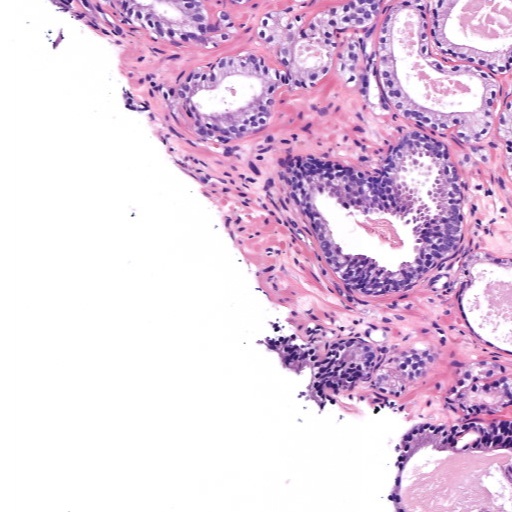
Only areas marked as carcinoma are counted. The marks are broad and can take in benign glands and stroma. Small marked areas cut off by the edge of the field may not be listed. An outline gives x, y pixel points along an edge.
Prostate biopsy, hematoxylin and eosin, 10×.
Adenocarcinoma of the prostate, Gleason pattern 3 in about 15% of the tissue.
Pattern 3:
393,4 379,21 373,43 382,103 426,133 494,137 511,180 511,0
460,259 463,279 458,300 462,319 478,341 511,357 511,346 504,346 498,341 500,323 507,324 507,333 511,337 511,264 462,267